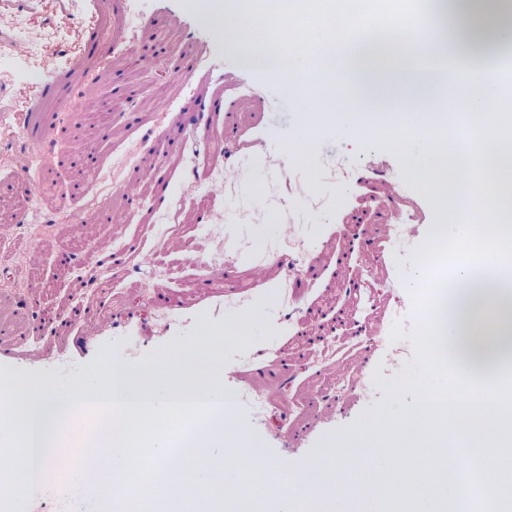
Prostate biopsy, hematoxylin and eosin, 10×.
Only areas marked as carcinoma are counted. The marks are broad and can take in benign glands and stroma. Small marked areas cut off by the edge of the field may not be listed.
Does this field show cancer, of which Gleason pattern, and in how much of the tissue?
No carcinoma. Benign prostate.